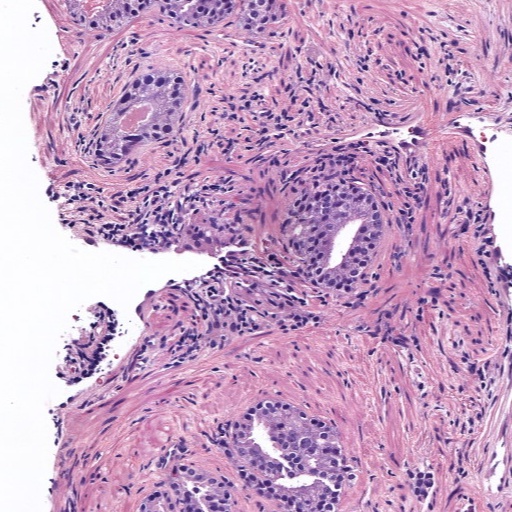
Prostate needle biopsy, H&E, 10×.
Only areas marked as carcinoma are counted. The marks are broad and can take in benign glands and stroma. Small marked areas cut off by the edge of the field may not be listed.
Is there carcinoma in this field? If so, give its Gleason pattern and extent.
Yes: adenocarcinoma, Gleason pattern 4.
Pattern 4 in under 5% of the tissue.